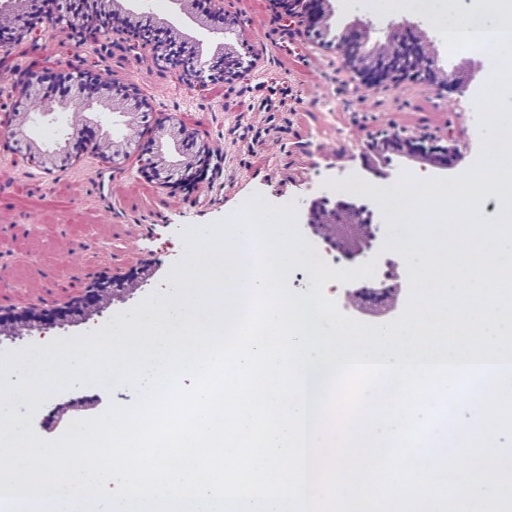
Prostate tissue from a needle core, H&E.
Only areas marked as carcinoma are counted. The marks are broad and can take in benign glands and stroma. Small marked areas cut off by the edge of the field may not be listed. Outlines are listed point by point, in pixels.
Benign prostatic tissue; no carcinoma.